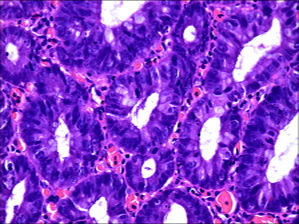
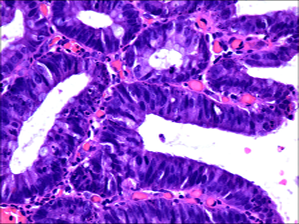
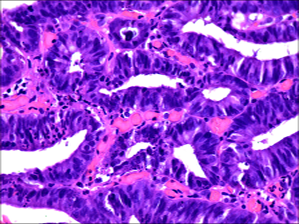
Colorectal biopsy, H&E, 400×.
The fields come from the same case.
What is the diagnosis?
High-grade intraepithelial neoplasia.